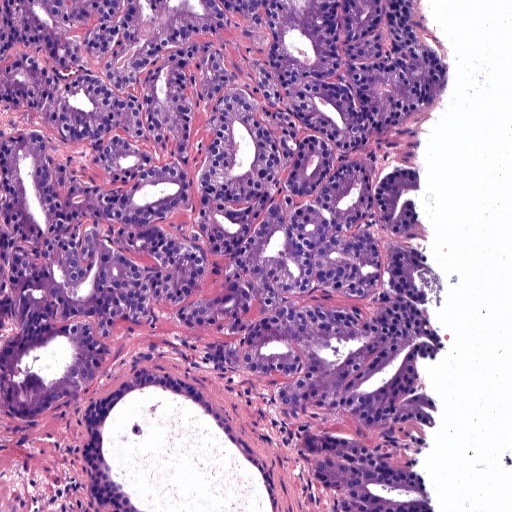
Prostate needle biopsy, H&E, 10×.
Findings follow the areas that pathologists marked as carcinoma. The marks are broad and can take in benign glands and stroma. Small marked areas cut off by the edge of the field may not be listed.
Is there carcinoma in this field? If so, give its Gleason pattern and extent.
Yes: adenocarcinoma, Gleason patterns 4 and 3.
Pattern 4 in about 35% and pattern 3 in about 10% of the tissue.